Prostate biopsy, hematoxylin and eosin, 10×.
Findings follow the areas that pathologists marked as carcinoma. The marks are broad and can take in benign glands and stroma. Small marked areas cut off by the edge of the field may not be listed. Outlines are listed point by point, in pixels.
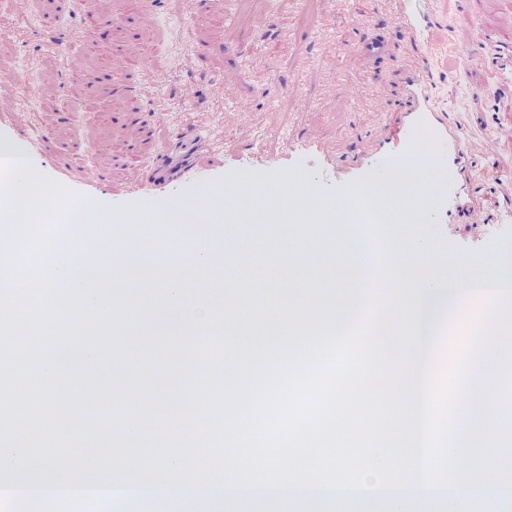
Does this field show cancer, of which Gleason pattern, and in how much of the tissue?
No carcinoma. Benign prostate.